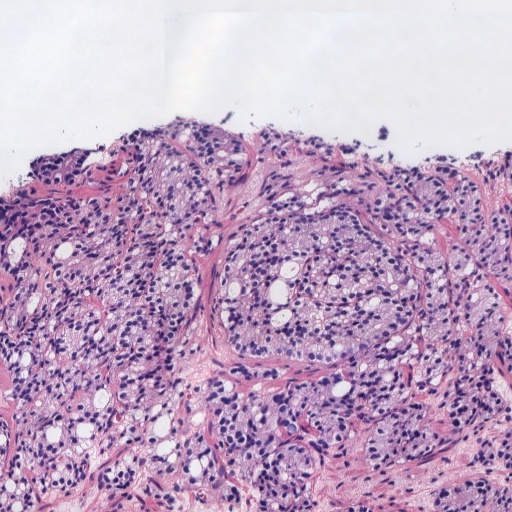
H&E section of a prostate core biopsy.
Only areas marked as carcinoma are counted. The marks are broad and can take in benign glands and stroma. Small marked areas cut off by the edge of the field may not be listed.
Prostatic adenocarcinoma, Gleason pattern 4 in nearly all of the tissue.